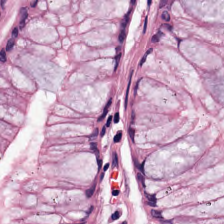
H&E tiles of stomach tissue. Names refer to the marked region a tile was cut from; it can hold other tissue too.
Region of normal gastric mucosa.
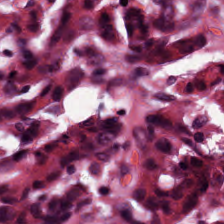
Region of tumor epithelium.
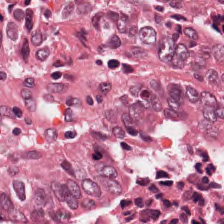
Region of tumor epithelium.
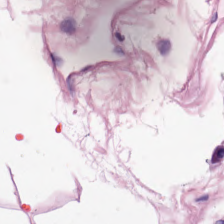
Region of adipose tissue.
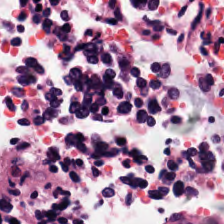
Region of lymphocyte aggregate.
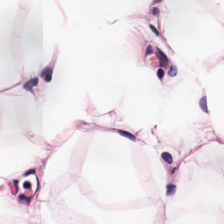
Region of adipose tissue.
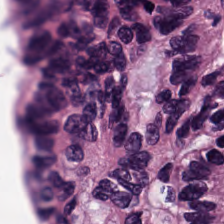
Region of tumor epithelium.
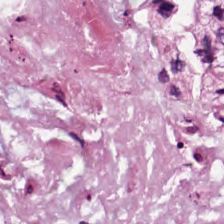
Region of debris.